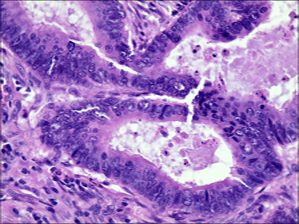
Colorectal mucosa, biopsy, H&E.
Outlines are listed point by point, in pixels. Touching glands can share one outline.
Tumor epithelium:
0,0 0,42 45,80 95,93 46,112 41,141 161,206 227,212 278,174 277,147 298,140 298,114 227,103 164,67 193,29 243,37 267,20 267,0
The findings are those of adenocarcinoma.